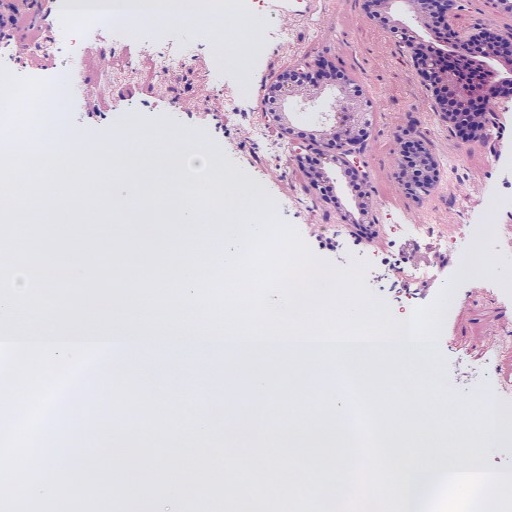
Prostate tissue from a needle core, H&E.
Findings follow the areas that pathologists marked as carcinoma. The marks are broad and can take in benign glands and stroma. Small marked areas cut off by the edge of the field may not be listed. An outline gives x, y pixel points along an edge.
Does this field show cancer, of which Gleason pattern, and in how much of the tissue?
Benign prostatic tissue; no carcinoma.